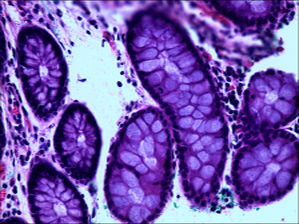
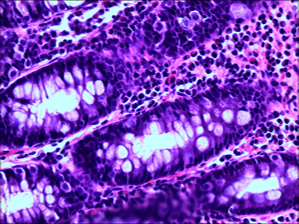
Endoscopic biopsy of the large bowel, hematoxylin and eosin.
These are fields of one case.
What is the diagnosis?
Bland colorectal crypts without dysplasia.